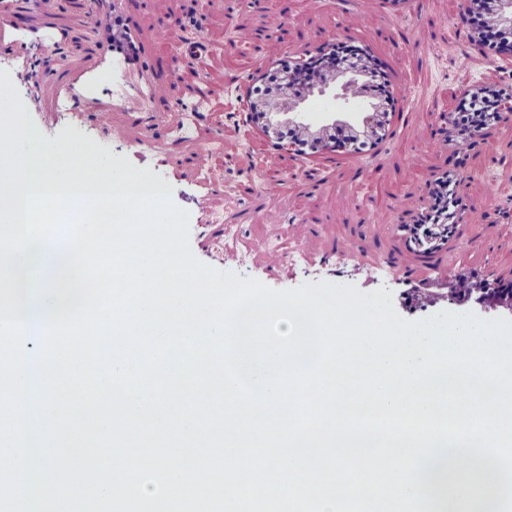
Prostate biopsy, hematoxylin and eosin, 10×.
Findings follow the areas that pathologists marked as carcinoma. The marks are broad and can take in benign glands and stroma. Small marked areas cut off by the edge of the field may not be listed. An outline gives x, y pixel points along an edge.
Benign prostatic tissue; no carcinoma.